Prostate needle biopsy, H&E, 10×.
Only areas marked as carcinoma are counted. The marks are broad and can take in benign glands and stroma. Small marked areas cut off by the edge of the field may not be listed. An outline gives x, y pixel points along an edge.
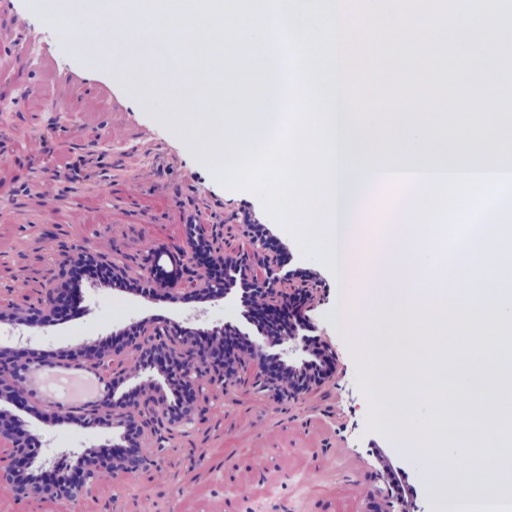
No carcinoma. Benign prostate.